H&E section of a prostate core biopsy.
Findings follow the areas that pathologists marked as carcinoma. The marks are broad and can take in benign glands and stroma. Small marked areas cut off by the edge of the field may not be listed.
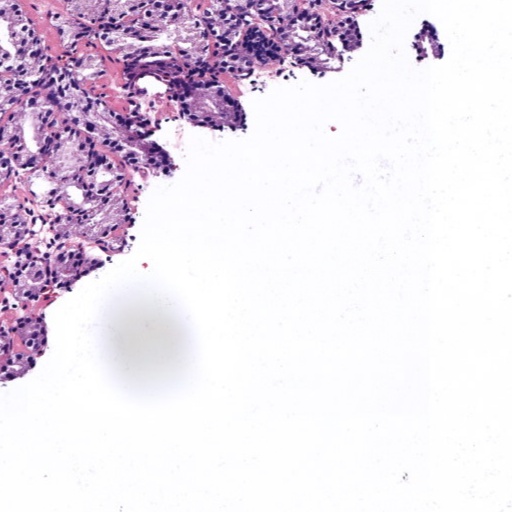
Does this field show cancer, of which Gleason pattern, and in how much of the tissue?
Yes: prostatic adenocarcinoma, Gleason pattern 4.
Pattern 4 in about 75% of the tissue.